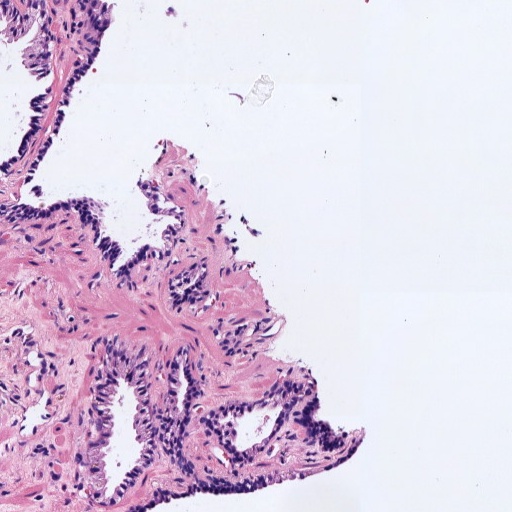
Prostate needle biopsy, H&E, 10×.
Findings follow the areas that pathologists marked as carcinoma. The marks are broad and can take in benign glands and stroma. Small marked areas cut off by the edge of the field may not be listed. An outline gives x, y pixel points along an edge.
Benign prostatic tissue; no carcinoma.